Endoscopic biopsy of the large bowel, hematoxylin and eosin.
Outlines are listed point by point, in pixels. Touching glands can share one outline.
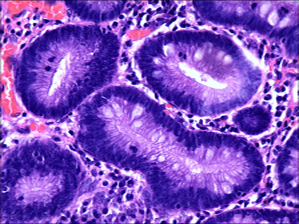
Epithelium:
(54, 144) (34, 141) (8, 155) (0, 173) (0, 208) (14, 218) (35, 223) (45, 216) (58, 215) (71, 199) (79, 169) (75, 160)
(115, 35) (102, 33) (98, 26) (66, 25) (38, 37) (23, 51) (14, 83) (24, 105) (58, 120) (108, 83) (119, 50)
(65, 0) (66, 5) (79, 16) (84, 18) (94, 18) (101, 21) (116, 18) (126, 1)
(83, 108) (78, 143) (101, 161) (144, 172) (153, 200) (164, 206) (223, 205) (260, 179) (263, 163) (245, 139) (187, 131) (134, 87) (111, 86)
(139, 49) (139, 67) (154, 89) (197, 115) (243, 104) (259, 84) (259, 69) (226, 36) (211, 31) (168, 32)
(193, 0) (196, 10) (213, 23) (284, 37) (286, 51) (298, 57) (298, 0)
(298, 212) (269, 209) (236, 210) (219, 214) (202, 223) (298, 223)
(266, 108) (255, 106) (241, 110) (235, 116) (234, 121) (246, 134) (264, 131) (271, 126) (270, 114)
(298, 128) (284, 144) (277, 157) (278, 179) (295, 193) (298, 193)
Diagnosis: low-grade intraepithelial neoplasia.